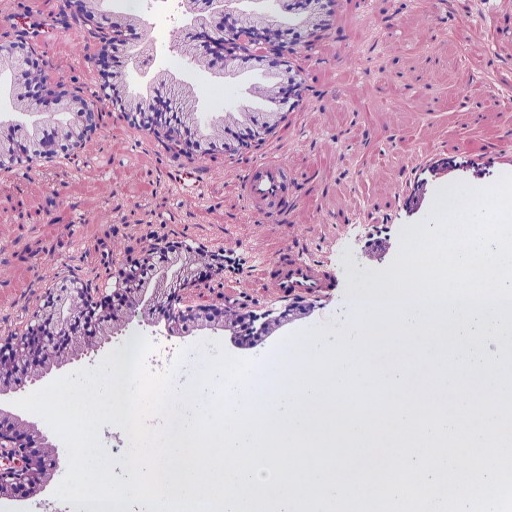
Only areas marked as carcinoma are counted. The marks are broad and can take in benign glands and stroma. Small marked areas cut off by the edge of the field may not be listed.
Prostate biopsy, hematoxylin and eosin, 10×.
No carcinoma. Benign prostate.